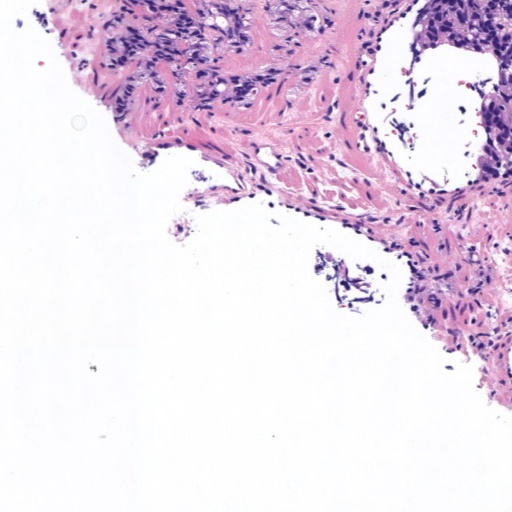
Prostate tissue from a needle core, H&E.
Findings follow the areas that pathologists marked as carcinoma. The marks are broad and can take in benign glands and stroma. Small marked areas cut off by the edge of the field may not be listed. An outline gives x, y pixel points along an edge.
Prostatic adenocarcinoma, Gleason pattern 4 in about 5% of the tissue.
Pattern 4:
426,0 417,29 427,44 473,47 497,59 500,78 485,105 483,125 488,145 511,162 511,0